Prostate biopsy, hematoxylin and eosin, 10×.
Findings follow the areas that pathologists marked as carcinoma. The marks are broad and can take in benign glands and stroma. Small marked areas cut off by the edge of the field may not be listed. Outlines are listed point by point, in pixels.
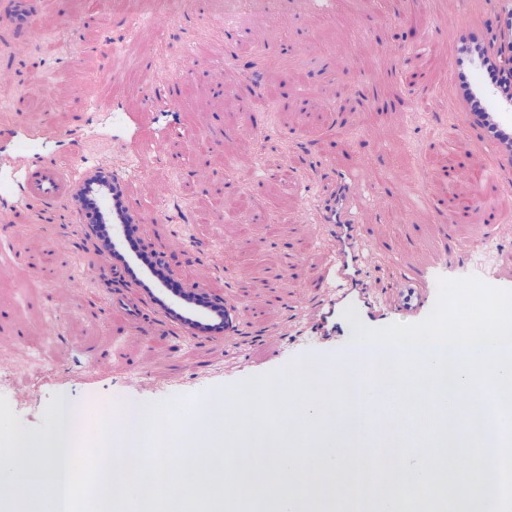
No carcinoma. Benign prostate.